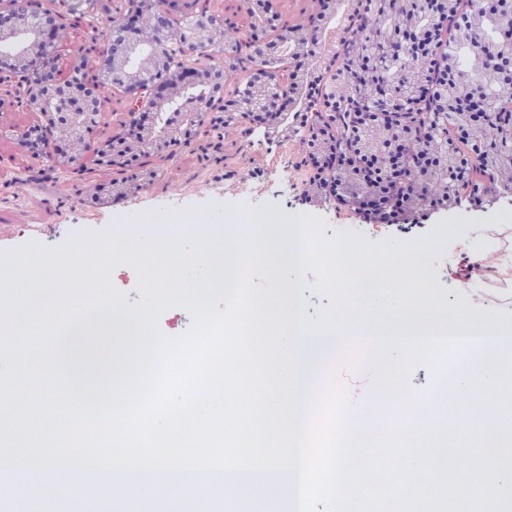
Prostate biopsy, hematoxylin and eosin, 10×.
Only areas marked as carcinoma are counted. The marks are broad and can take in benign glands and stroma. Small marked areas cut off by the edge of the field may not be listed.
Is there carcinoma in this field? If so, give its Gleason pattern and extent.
Yes: prostatic adenocarcinoma, Gleason pattern 4.
Pattern 4 in about 85% of the tissue.
No cribriform glands.